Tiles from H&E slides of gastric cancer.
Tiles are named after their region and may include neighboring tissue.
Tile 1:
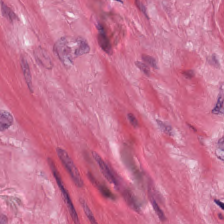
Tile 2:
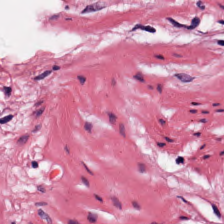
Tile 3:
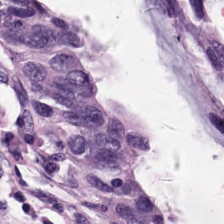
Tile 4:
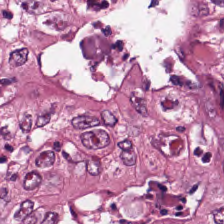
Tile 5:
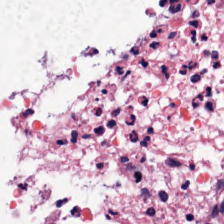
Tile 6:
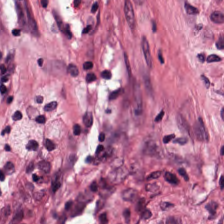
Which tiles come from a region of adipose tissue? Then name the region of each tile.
None of them.
Tile 1: muscle.
Tile 2: muscle.
Tile 3: tumor epithelium.
Tile 4: tumor epithelium.
Tile 5: debris.
Tile 6: stroma.